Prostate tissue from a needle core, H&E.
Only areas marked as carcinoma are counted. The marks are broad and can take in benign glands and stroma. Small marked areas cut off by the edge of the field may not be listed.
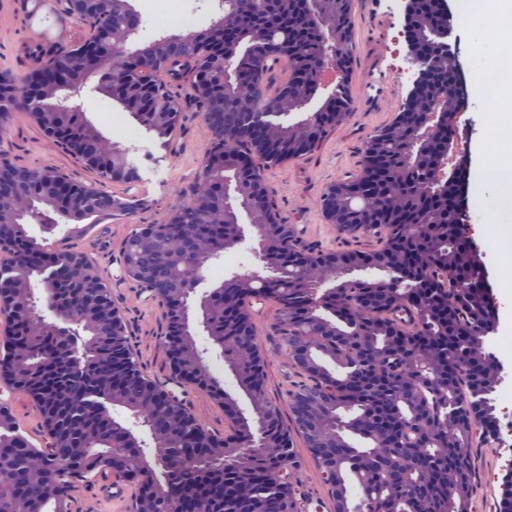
Diagnosis: adenocarcinoma
Gleason pattern 4: about 85% of the tissue
Cribriform glands are present.